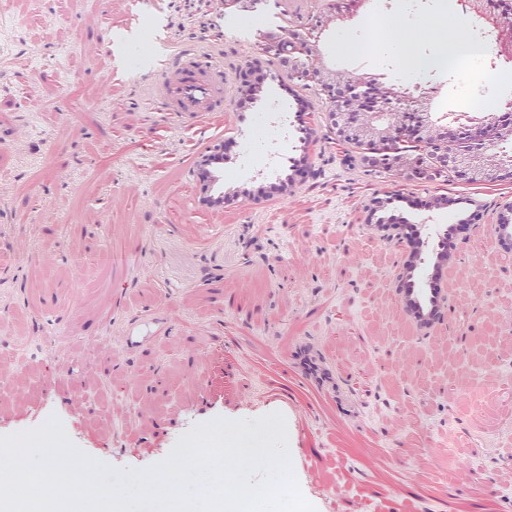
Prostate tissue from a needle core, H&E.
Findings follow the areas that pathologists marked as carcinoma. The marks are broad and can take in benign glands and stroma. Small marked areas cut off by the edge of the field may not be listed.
Diagnosis: prostatic adenocarcinoma
Gleason pattern 4: about 10% of the tissue
Cribriform pattern: absent.